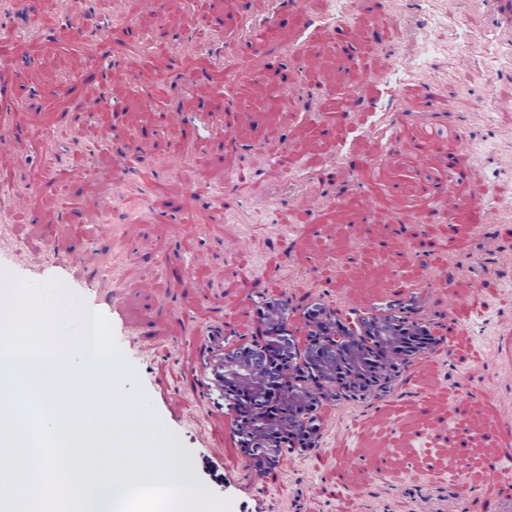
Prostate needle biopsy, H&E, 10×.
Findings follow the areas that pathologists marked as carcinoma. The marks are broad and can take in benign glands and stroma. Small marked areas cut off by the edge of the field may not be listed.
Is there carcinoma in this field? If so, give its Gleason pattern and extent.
Yes: adenocarcinoma, Gleason pattern 4.
Pattern 4 in about 10% of the tissue.